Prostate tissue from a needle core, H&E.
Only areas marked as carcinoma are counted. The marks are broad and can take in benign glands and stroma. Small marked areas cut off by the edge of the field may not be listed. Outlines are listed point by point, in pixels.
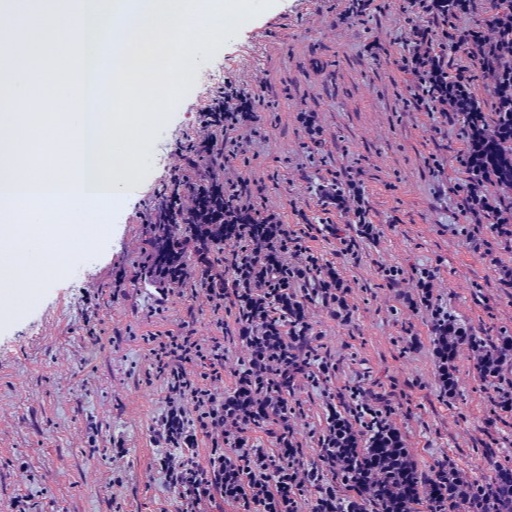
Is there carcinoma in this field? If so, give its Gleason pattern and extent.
Yes: adenocarcinoma, Gleason pattern 5.
Pattern 5 in nearly all of the tissue.
Pattern 5:
(511, 0) (283, 0) (205, 67) (116, 248) (0, 335) (0, 511) (511, 511)